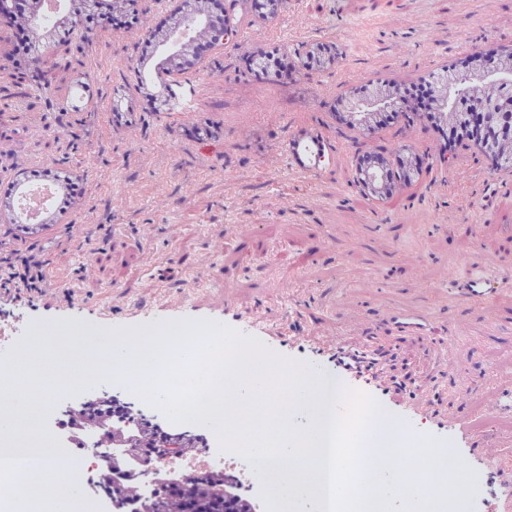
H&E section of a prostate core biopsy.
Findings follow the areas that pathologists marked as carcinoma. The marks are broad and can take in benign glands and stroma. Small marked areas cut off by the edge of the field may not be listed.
Diagnosis: adenocarcinoma
Gleason pattern 3: about 20% of the tissue
Gleason pattern 4: under 5% of the tissue